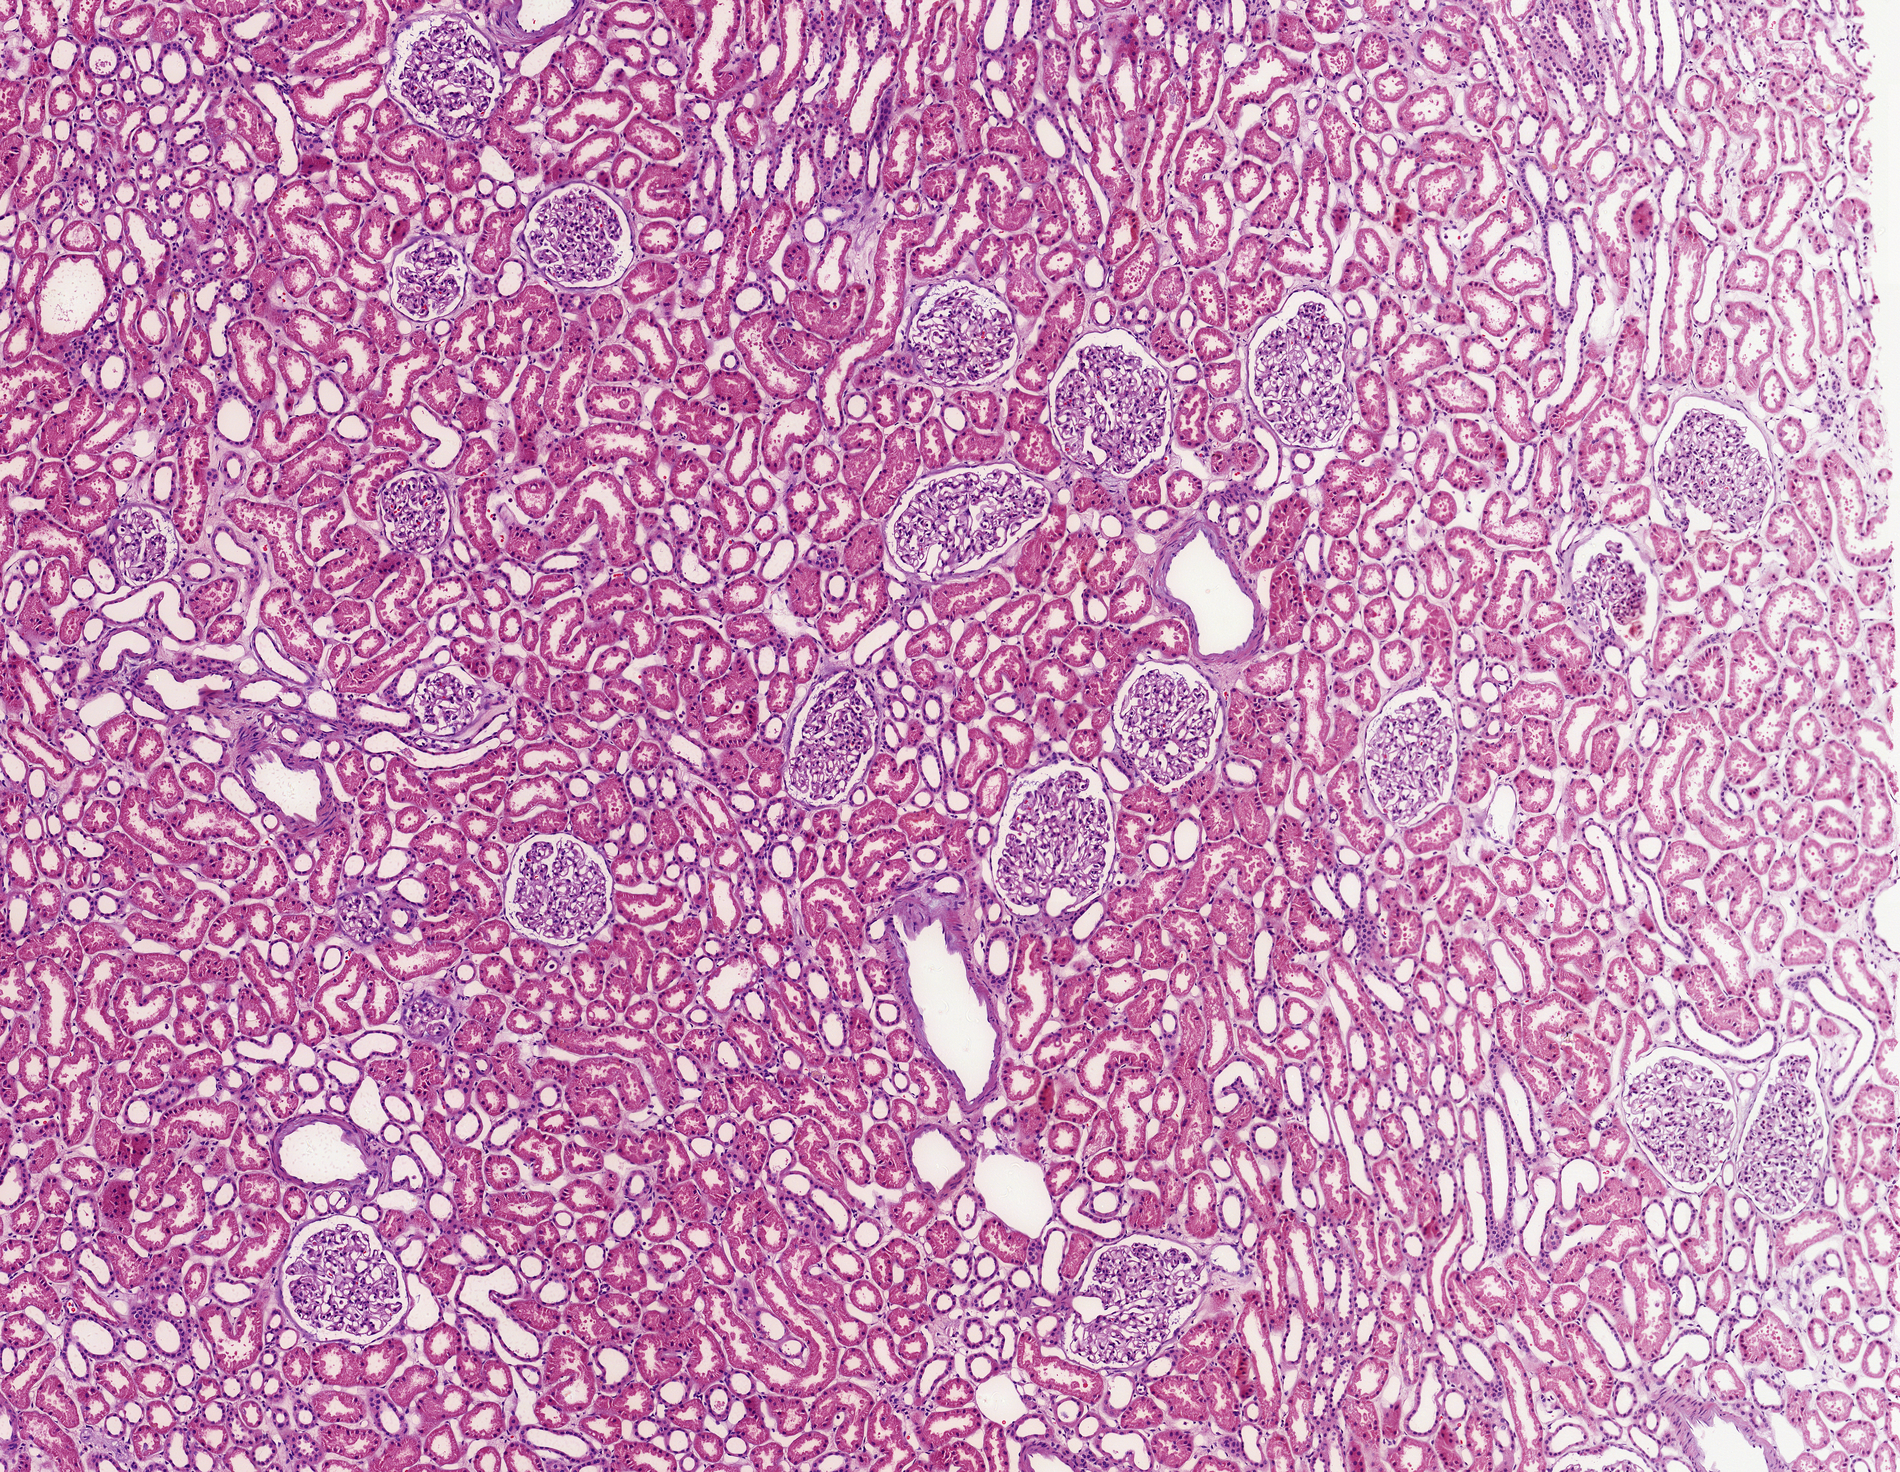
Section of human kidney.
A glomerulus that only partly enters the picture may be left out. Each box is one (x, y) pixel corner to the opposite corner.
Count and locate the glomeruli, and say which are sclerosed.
23 glomeruli, none sclerotic.
Non-sclerosed:
- (106, 506) to (179, 589)
- (274, 1207) to (419, 1347)
- (337, 889) to (389, 949)
- (379, 466) to (455, 558)
- (381, 227) to (468, 323)
- (385, 3) to (509, 148)
- (403, 993) to (460, 1041)
- (411, 663) to (488, 739)
- (498, 831) to (614, 946)
- (522, 181) to (638, 292)
- (782, 667) to (878, 813)
- (885, 457) to (1054, 584)
- (903, 278) to (1023, 387)
- (988, 751) to (1118, 918)
- (1048, 325) to (1175, 476)
- (1058, 1224) to (1212, 1370)
- (1108, 650) to (1225, 790)
- (1245, 280) to (1356, 460)
- (1358, 680) to (1463, 834)
- (1566, 512) to (1665, 659)
- (1619, 1030) to (1740, 1197)
- (1652, 383) to (1790, 551)
- (1733, 1033) to (1837, 1224)